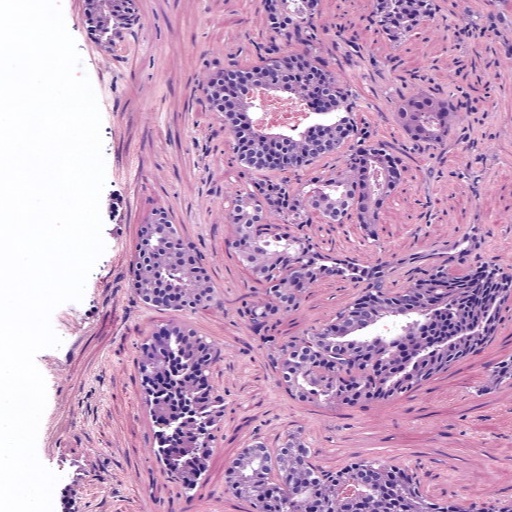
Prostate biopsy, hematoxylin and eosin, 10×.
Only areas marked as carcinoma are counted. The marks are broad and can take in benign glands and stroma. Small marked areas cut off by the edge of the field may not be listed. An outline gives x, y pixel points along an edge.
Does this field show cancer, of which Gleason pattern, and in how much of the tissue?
Yes: prostatic adenocarcinoma, Gleason pattern 4.
Pattern 4 in about 5% of the tissue.
Pattern 4:
(223, 466) (234, 499) (262, 511) (511, 511) (511, 498) (499, 488) (416, 452) (400, 452) (359, 471) (325, 468) (311, 454) (313, 442) (301, 426) (279, 433) (271, 443) (252, 440) (239, 446)